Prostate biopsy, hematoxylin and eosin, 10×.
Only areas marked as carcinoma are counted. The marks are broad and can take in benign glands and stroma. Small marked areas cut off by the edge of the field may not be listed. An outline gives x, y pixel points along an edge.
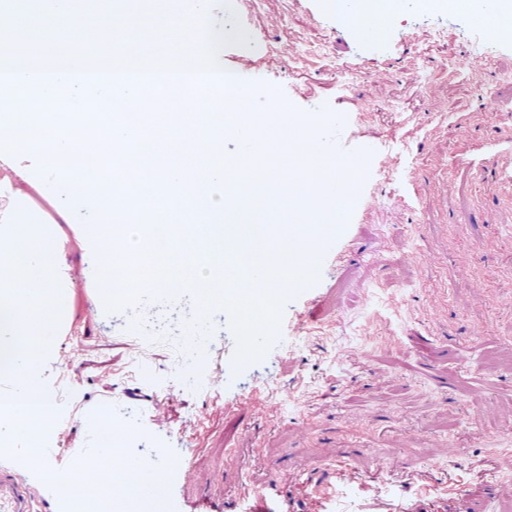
Benign prostatic tissue; no carcinoma.